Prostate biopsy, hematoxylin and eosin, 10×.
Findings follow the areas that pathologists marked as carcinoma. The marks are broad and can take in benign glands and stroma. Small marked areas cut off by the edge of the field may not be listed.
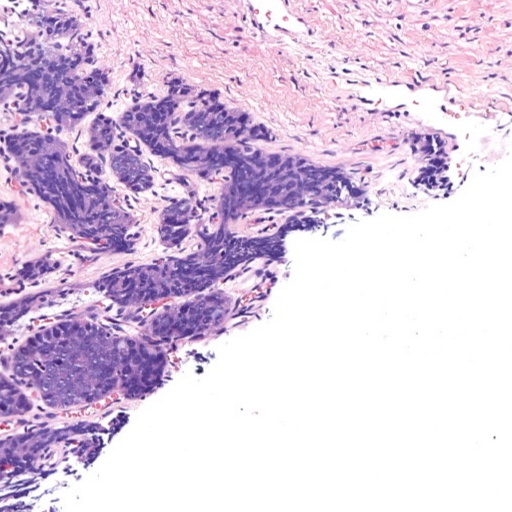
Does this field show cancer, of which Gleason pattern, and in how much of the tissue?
Yes: adenocarcinoma, Gleason pattern 5.
Pattern 5 in about 50% of the tissue.